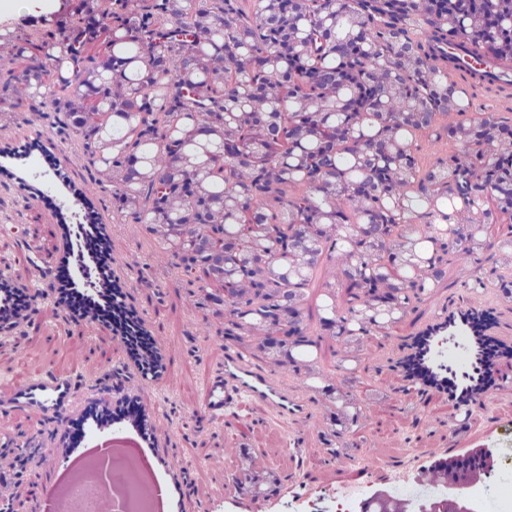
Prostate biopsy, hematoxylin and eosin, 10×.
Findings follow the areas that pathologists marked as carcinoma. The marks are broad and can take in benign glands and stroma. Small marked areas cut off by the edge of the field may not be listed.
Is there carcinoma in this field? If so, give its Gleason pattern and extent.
Yes: prostatic adenocarcinoma, Gleason pattern 4.
Pattern 4 in about 65% of the tissue.